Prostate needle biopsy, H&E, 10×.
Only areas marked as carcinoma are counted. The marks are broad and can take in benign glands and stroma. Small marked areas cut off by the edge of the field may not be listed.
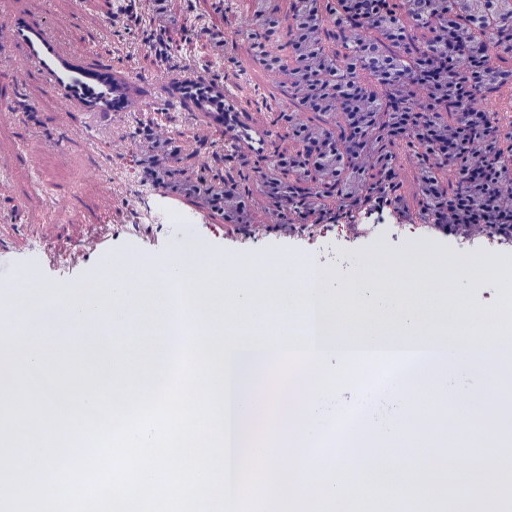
Diagnosis: adenocarcinoma of the prostate
Gleason pattern 5: about 65% of the tissue